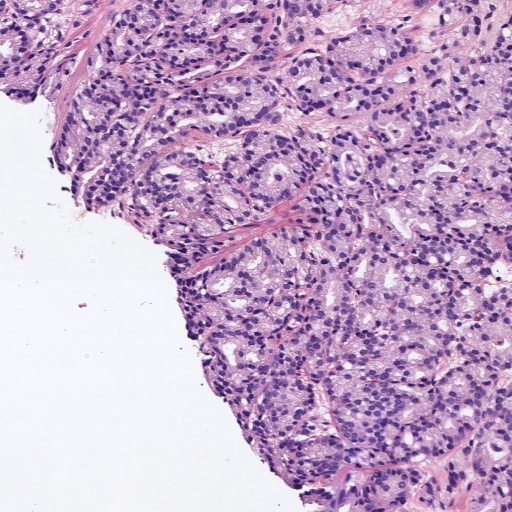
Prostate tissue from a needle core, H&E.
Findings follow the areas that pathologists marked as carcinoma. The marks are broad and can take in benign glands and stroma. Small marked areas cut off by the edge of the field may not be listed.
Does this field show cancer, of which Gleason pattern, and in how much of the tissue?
Yes: adenocarcinoma of the prostate, Gleason pattern 4.
Pattern 4 in nearly all of the tissue.
No cribriform glands.